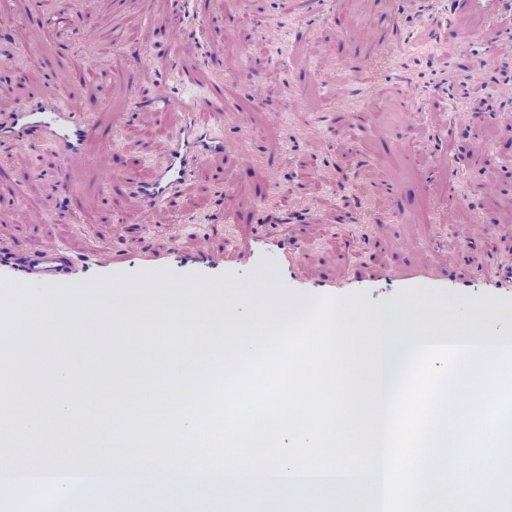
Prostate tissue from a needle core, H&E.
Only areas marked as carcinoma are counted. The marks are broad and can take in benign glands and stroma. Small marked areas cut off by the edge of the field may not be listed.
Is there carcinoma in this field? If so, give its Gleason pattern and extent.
No carcinoma. Benign prostate.